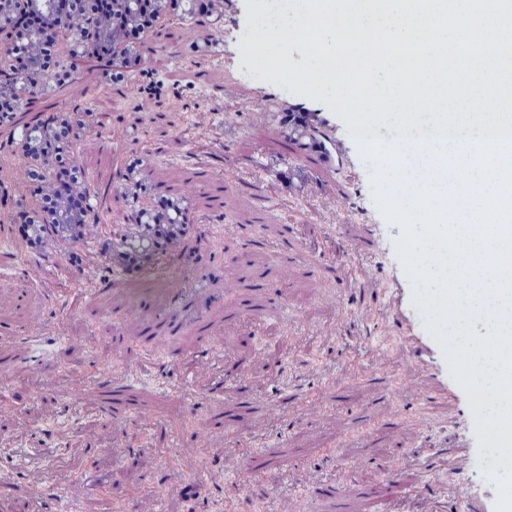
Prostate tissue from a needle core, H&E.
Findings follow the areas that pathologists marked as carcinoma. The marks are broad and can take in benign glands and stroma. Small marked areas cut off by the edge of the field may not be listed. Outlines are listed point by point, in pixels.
Diagnosis: prostatic adenocarcinoma
Gleason pattern 4: about 20% of the tissue
Pattern 4:
0,0 0,223 122,275 179,261 199,208 167,181 106,190 84,176 77,136 119,75 202,36 226,0